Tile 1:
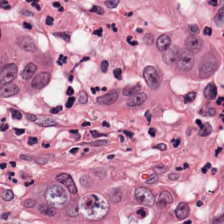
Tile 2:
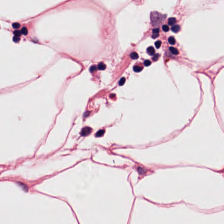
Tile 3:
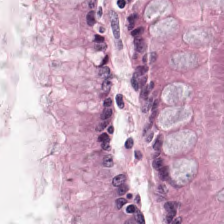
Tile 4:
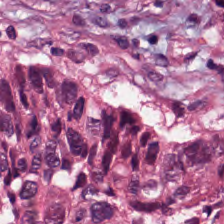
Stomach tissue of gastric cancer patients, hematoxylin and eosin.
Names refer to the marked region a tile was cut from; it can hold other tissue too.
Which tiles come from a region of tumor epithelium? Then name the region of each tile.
Tiles 1 and 4.
Tile 1: tumor epithelium.
Tile 2: adipose tissue.
Tile 3: normal mucosa.
Tile 4: tumor epithelium.